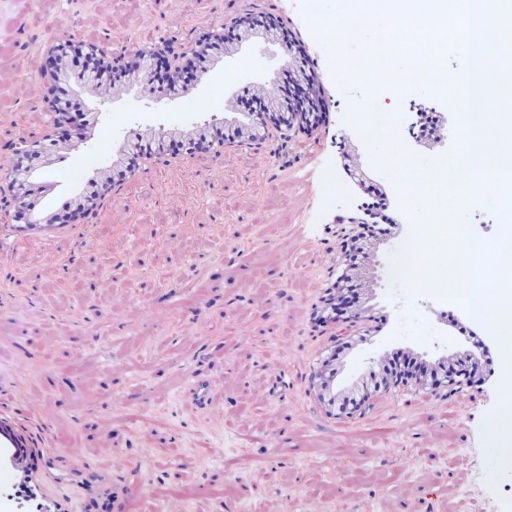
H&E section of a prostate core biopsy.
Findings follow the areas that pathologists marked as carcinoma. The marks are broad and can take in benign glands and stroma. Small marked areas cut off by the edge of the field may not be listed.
No carcinoma. Benign prostate.